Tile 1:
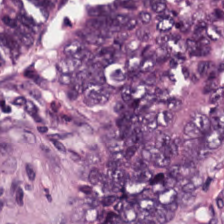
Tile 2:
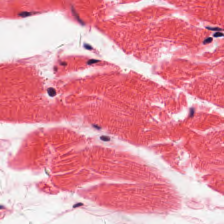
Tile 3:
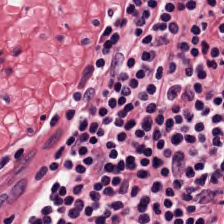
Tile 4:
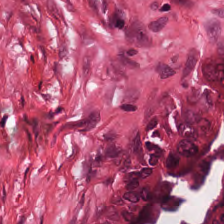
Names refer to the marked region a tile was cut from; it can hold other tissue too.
H&E tiles of stomach tissue.
Tile 1: tumor epithelium.
Tile 2: muscle.
Tile 3: lymphocyte aggregate.
Tile 4: stroma.